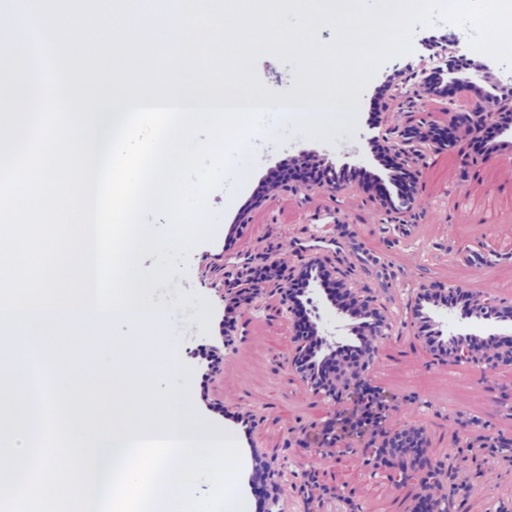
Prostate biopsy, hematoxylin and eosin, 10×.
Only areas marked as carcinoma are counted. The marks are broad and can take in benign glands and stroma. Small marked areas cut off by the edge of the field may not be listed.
No carcinoma. Benign prostate.